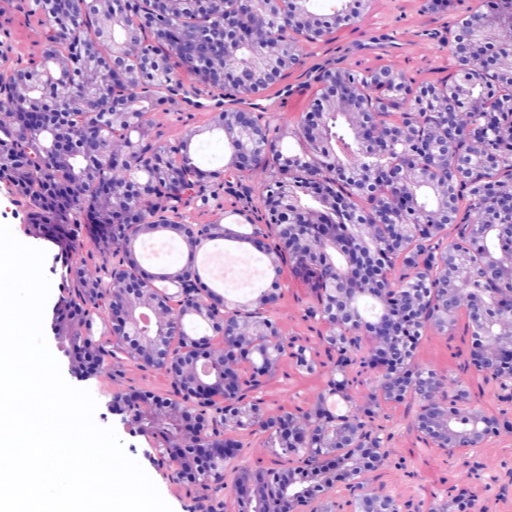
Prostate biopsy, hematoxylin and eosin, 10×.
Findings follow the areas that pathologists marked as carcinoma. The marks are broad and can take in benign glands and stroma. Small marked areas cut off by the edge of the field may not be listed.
Adenocarcinoma, Gleason pattern 4 in nearly all of the tissue.
No cribriform glands.